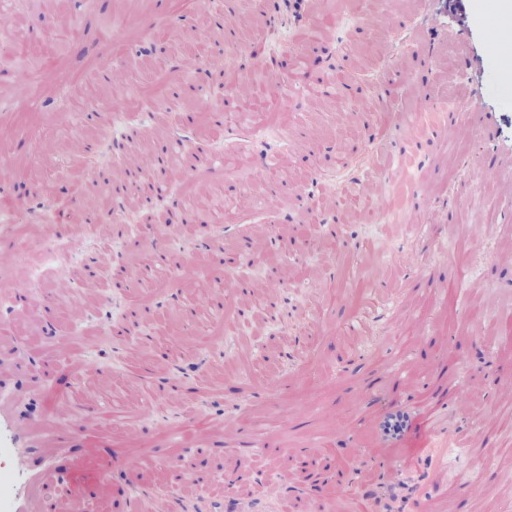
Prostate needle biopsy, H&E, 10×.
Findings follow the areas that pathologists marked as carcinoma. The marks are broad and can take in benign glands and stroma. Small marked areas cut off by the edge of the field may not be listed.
Benign prostatic tissue; no carcinoma.